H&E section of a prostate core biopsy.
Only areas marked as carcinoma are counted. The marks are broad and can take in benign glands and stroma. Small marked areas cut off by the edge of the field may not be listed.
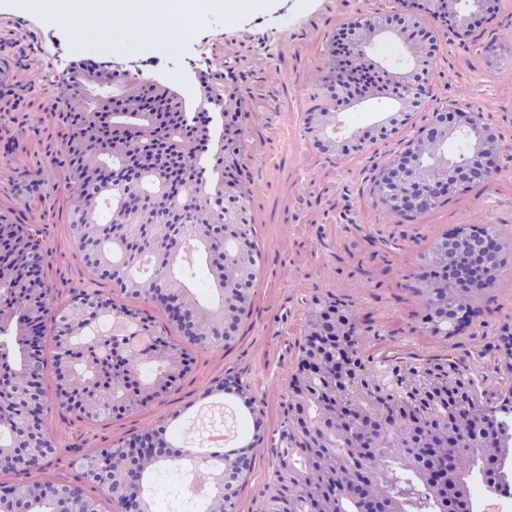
Prostatic adenocarcinoma, Gleason pattern 4 in about 80% of the tissue.
Cribriform glands are present.